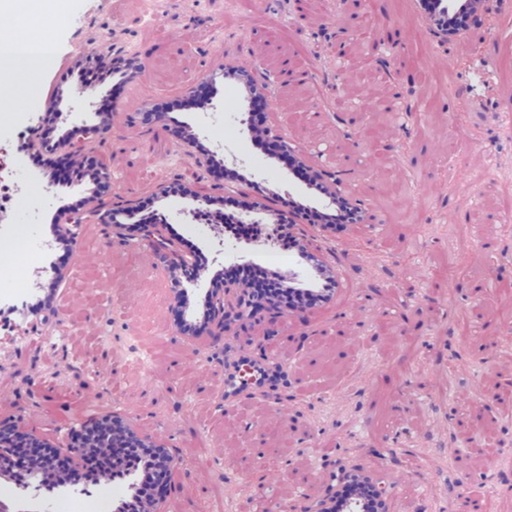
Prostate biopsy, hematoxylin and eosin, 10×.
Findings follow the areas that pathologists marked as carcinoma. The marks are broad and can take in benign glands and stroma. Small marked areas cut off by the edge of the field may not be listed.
No carcinoma. Benign prostate.